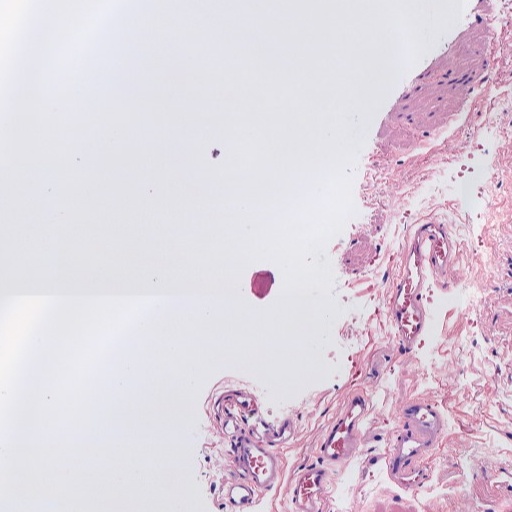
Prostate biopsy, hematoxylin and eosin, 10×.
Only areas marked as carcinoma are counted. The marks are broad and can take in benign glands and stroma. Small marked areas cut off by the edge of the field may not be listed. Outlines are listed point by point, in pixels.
No carcinoma. Benign prostate.